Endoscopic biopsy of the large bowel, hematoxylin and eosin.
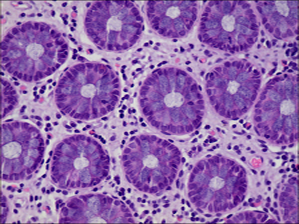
Findings: benign colorectal glands without dysplasia.